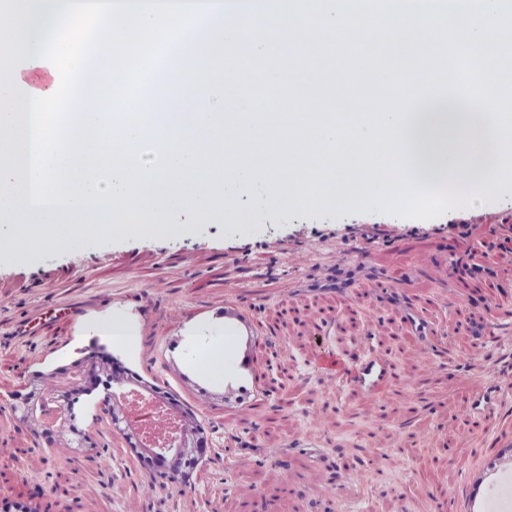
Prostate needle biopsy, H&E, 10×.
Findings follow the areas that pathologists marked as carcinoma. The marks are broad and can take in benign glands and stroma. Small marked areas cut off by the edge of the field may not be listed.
Adenocarcinoma of the prostate, Gleason pattern 3 in about 15% and pattern 4 in under 5% of the tissue.